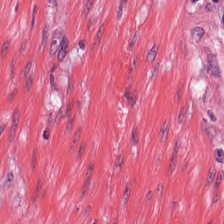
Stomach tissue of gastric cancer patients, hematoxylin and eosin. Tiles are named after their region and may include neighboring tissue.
Region of smooth muscle.
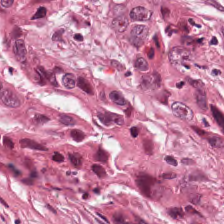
Region of tumor epithelium.
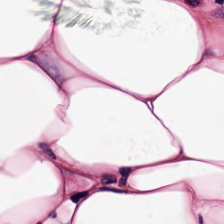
Region of adipose tissue.
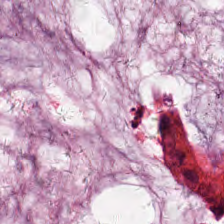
Region of mucin.
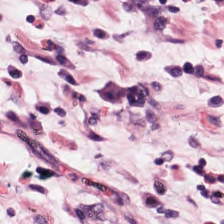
Region of stroma.
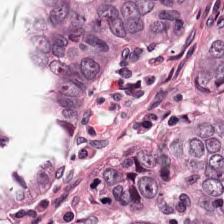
Region of tumor epithelium.
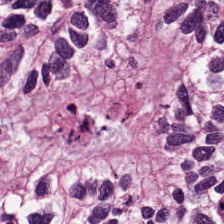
Region of tumor epithelium.
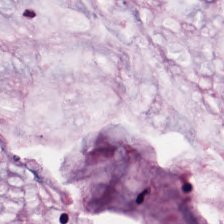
Region of mucin.